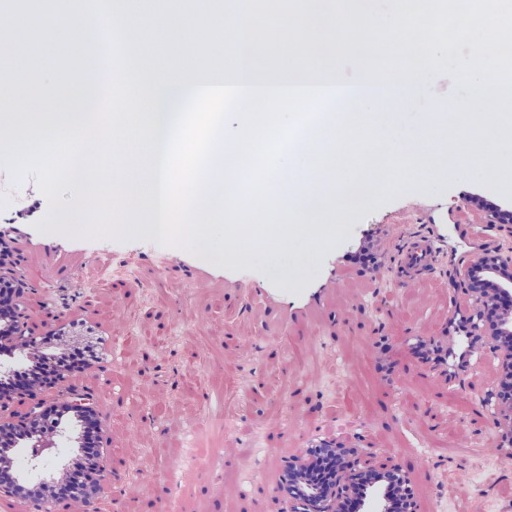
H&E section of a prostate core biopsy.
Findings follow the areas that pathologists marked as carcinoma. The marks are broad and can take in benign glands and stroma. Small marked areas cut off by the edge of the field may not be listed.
Benign prostatic tissue; no carcinoma.